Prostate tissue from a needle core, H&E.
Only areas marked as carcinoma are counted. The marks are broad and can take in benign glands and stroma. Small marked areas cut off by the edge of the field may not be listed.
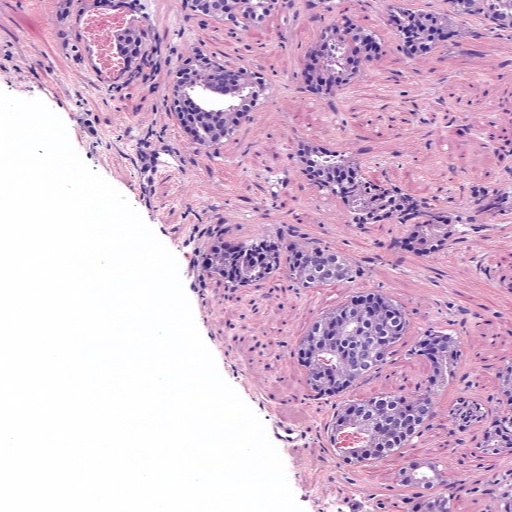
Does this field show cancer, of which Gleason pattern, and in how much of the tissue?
Yes: prostatic adenocarcinoma, Gleason patterns 4 and 3.
Pattern 4 in about 40% and pattern 3 in about 5% of the tissue.
No cribriform glands.